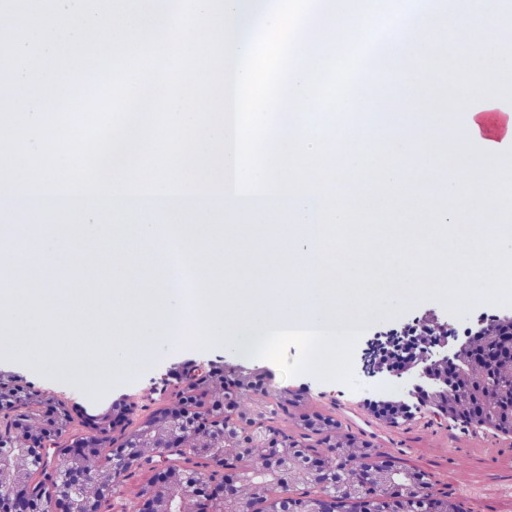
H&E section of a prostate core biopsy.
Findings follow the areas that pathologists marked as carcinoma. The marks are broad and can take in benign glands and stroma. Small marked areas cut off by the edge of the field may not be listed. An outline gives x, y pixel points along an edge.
Prostatic adenocarcinoma, Gleason pattern 4 in about 60% of the tissue.
There is a cribriform component.
Pattern 4:
0,372 0,511 96,511 131,470 159,462 172,469 139,511 488,511 447,497 402,460 372,460 374,441 355,428 300,416 292,433 285,423 309,399 305,387 253,418 238,412 214,368 185,385 186,412 154,410 119,437 92,441 69,412
511,317 462,341 460,351 472,365 466,371 435,368 429,372 430,376 448,381 450,390 446,395 414,397 414,402 431,412 472,424 485,435 511,441